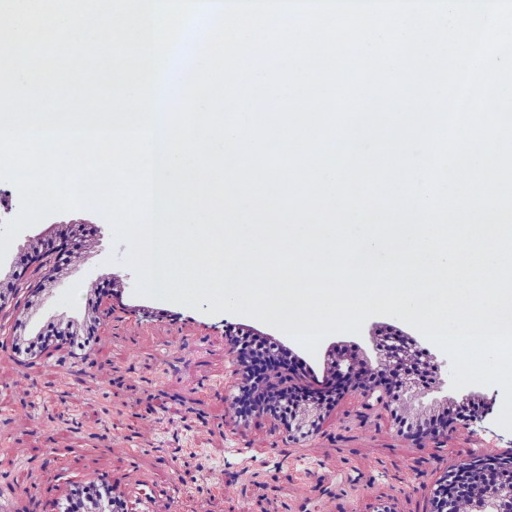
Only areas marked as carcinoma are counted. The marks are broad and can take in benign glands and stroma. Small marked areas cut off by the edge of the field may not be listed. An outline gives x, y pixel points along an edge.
H&E section of a prostate core biopsy.
Benign prostatic tissue; no carcinoma.